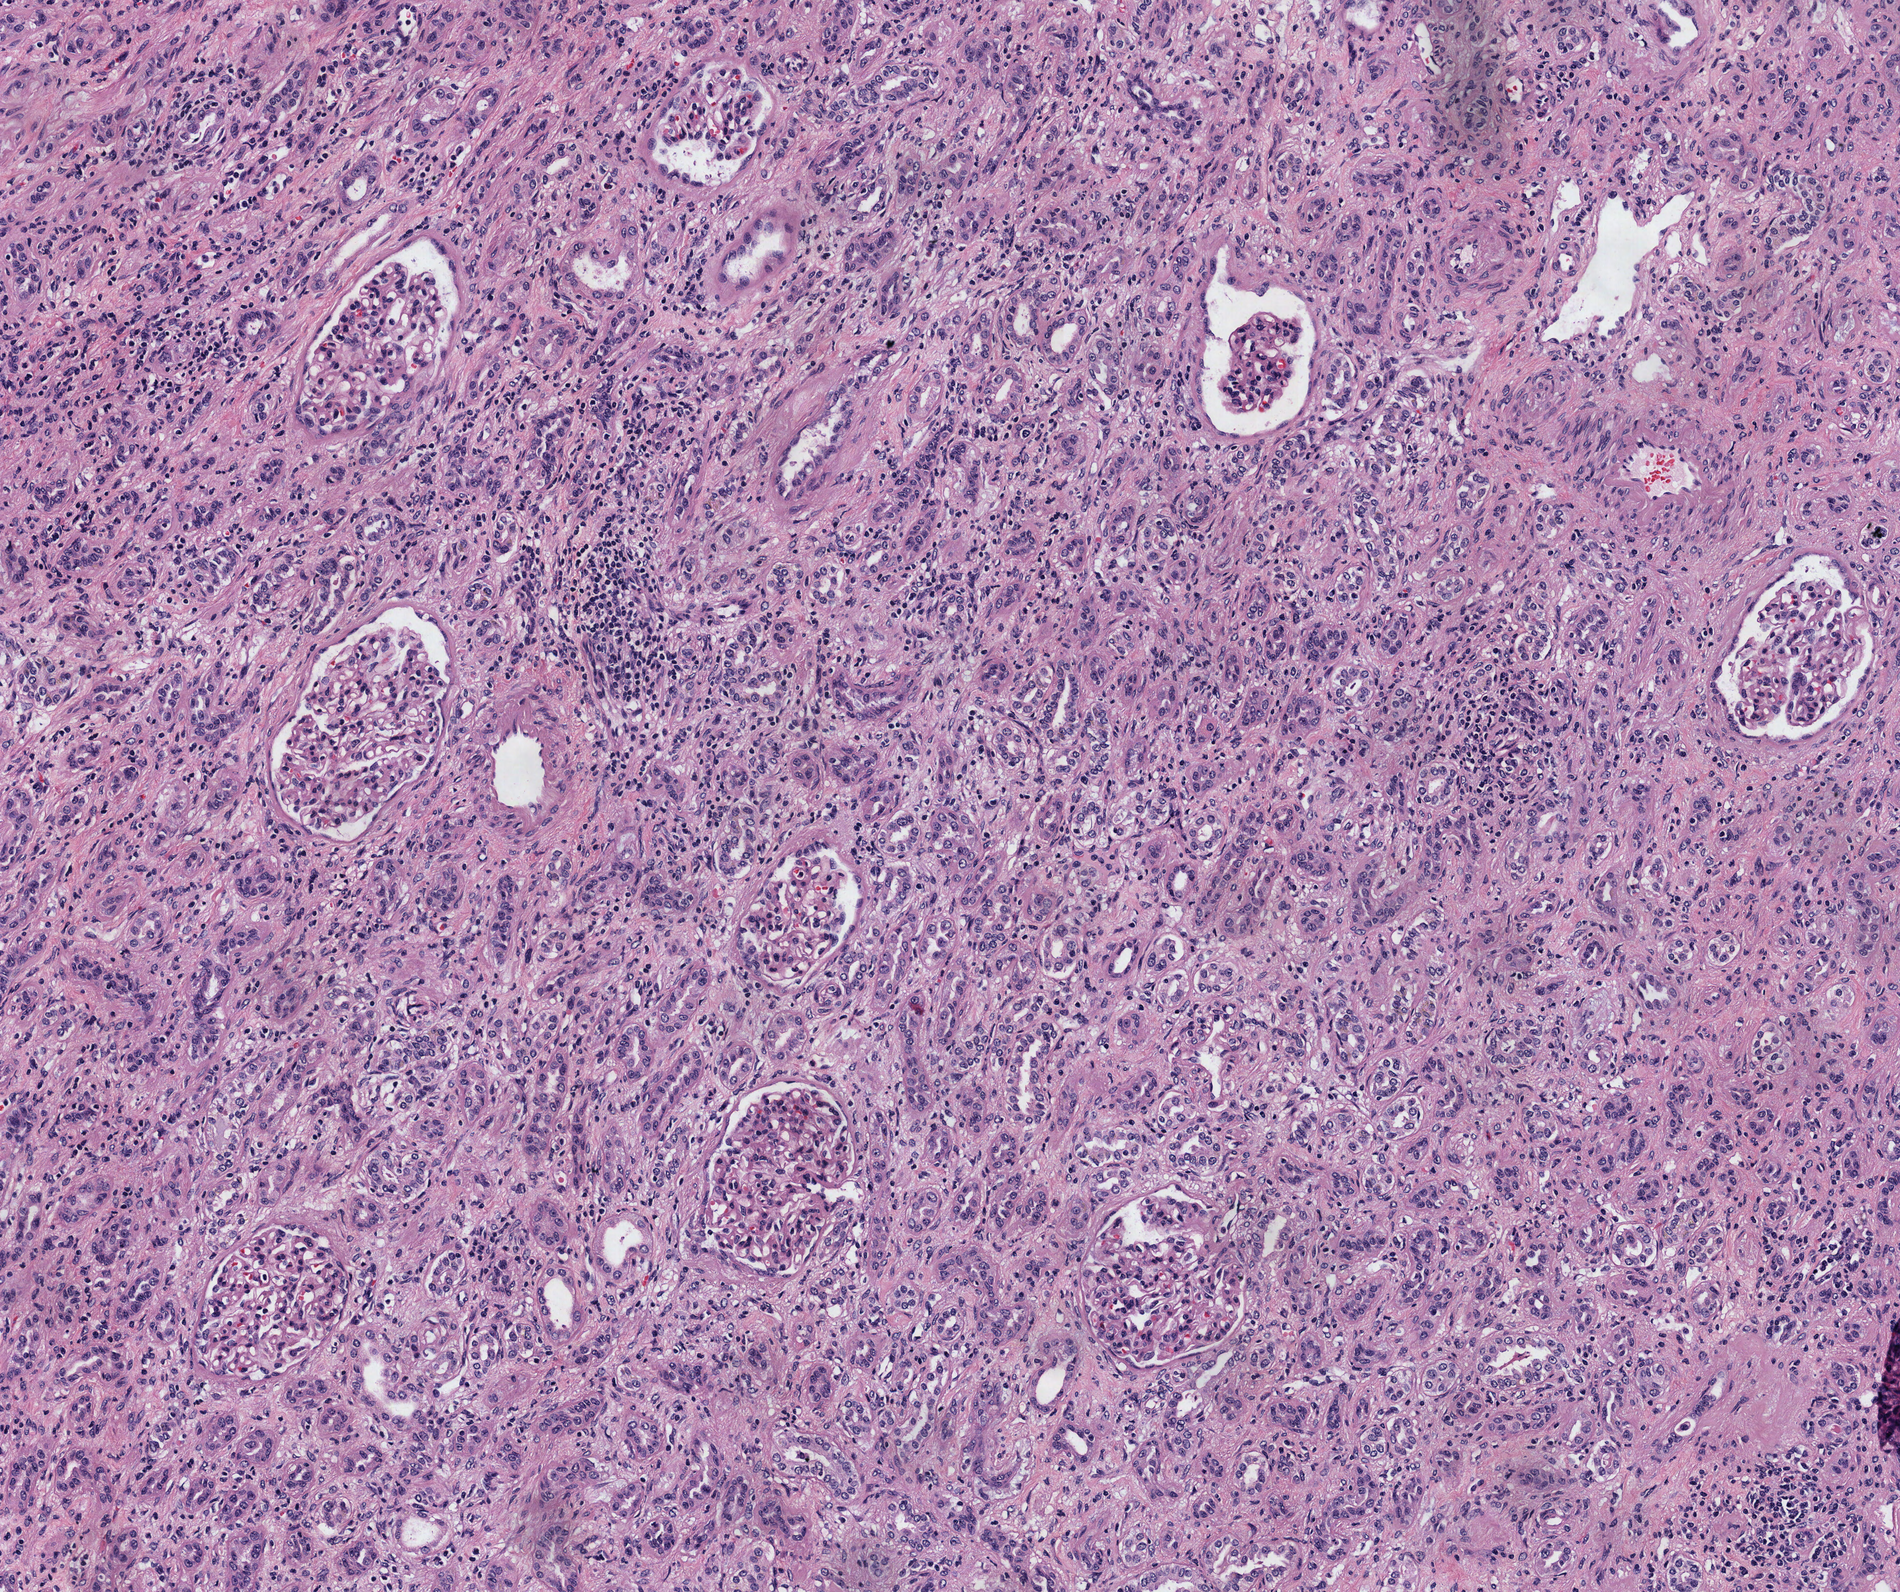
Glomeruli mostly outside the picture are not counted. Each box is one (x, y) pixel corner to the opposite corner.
Kidney tissue, hematoxylin and eosin stain.
Non-sclerosed glomerulus: (186, 1222) to (350, 1388)
Non-sclerosed glomerulus: (254, 600) to (464, 843)
Non-sclerosed glomerulus: (283, 231) to (472, 444)
Non-sclerosed glomerulus: (639, 55) to (780, 186)
Non-sclerosed glomerulus: (699, 1069) to (873, 1279)
Non-sclerosed glomerulus: (735, 837) to (866, 990)
Non-sclerosed glomerulus: (1079, 1178) to (1255, 1372)
Non-sclerosed glomerulus: (1196, 246) to (1321, 441)
Non-sclerosed glomerulus: (1712, 550) to (1882, 749)
9 glomeruli, none sclerotic.